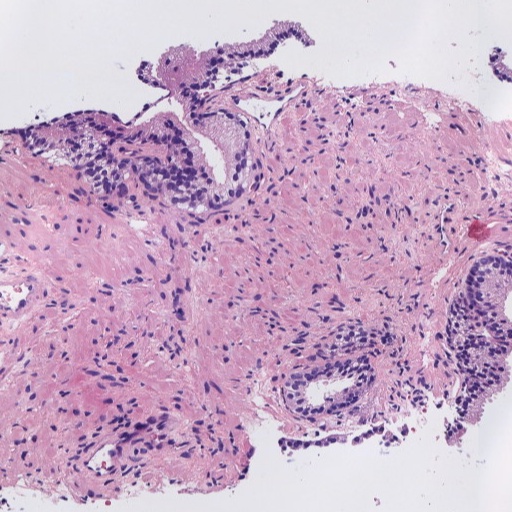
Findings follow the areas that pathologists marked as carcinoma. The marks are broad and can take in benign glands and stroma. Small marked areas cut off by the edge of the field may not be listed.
Prostate biopsy, hematoxylin and eosin, 10×.
No carcinoma. Benign prostate.